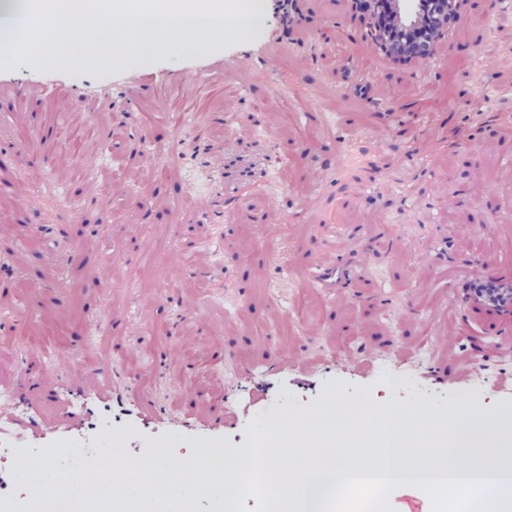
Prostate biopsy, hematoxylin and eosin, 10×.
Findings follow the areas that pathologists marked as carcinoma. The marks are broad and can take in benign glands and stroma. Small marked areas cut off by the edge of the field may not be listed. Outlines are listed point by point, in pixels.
Benign prostatic tissue; no carcinoma.